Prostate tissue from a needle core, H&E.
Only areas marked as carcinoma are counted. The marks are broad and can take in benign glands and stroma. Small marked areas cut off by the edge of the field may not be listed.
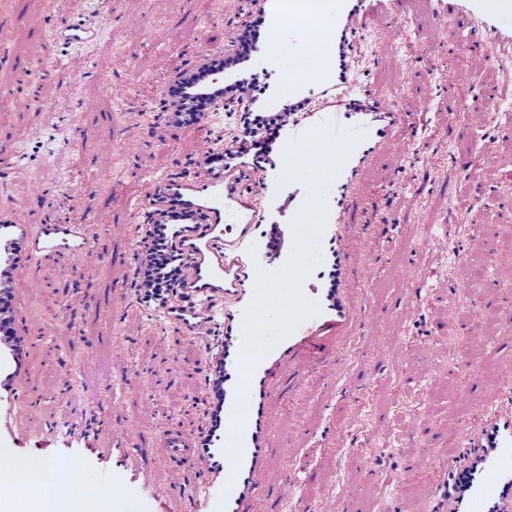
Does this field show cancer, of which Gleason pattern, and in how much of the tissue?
No carcinoma. Benign prostate.